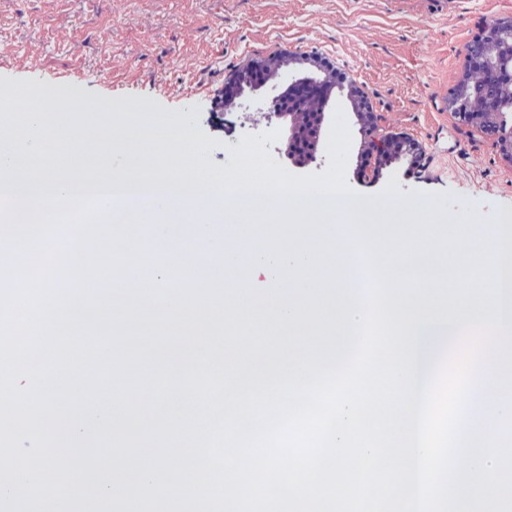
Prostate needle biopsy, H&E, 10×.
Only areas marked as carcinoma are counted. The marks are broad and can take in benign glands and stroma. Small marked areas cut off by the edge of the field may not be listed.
Adenocarcinoma of the prostate, Gleason pattern 4 in about 10% of the tissue.
No cribriform glands.